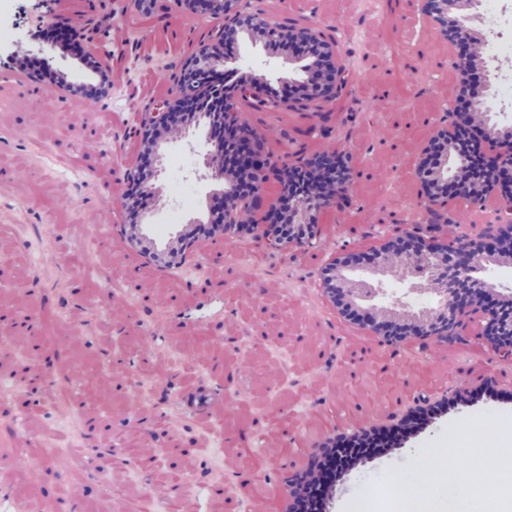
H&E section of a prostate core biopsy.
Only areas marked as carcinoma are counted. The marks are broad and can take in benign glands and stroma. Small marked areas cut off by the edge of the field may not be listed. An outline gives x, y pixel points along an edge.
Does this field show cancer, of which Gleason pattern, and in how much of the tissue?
No carcinoma. Benign prostate.